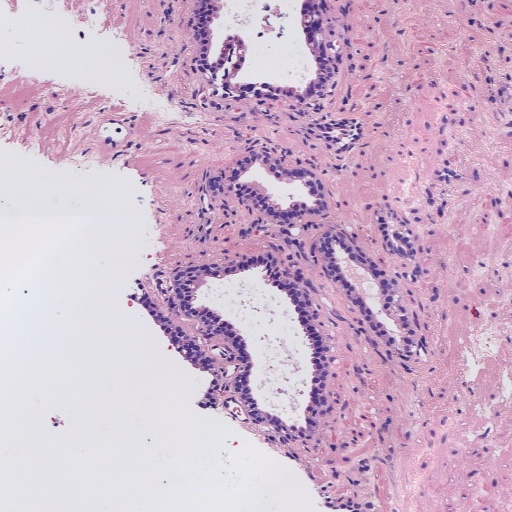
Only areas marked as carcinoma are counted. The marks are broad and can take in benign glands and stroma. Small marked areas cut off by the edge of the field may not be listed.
H&E section of a prostate core biopsy.
No carcinoma. Benign prostate.